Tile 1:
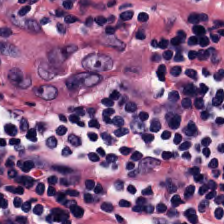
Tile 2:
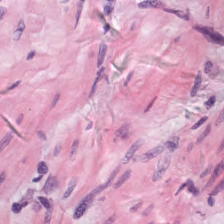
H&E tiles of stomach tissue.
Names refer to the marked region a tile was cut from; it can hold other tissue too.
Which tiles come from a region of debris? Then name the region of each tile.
None of them.
Tile 1: lymphocyte aggregate.
Tile 2: smooth muscle.